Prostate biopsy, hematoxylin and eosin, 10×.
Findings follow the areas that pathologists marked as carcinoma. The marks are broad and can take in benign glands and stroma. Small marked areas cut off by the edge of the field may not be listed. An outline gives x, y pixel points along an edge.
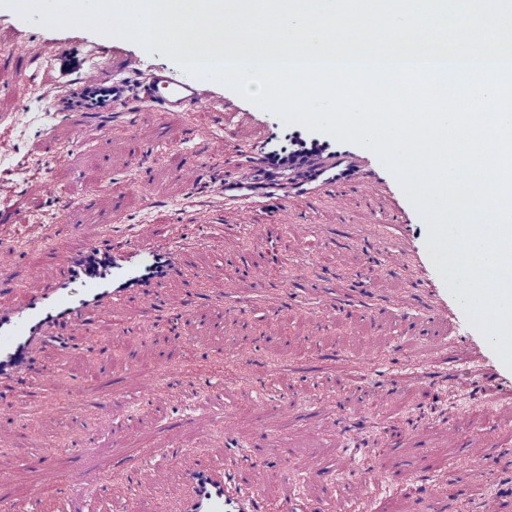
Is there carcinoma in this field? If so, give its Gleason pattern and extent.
No carcinoma. Benign prostate.